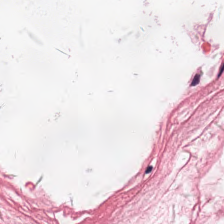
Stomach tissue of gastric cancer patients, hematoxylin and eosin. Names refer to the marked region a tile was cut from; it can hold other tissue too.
Region of adipose tissue.